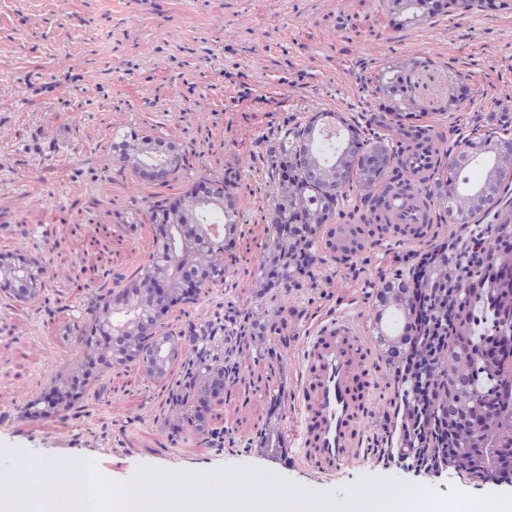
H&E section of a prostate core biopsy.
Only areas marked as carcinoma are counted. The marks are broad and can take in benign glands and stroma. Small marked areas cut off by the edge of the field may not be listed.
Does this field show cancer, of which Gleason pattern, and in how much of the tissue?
Yes: prostatic adenocarcinoma, Gleason pattern 4.
Pattern 4 in about 45% of the tissue.
No cribriform glands.